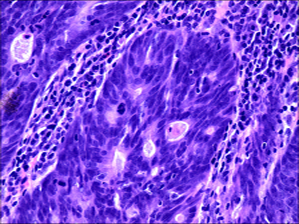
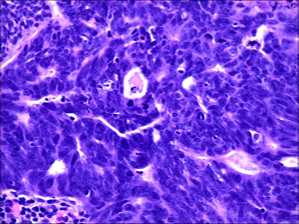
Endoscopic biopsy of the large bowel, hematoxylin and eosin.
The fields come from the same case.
Diagnosis: colorectal adenocarcinoma.